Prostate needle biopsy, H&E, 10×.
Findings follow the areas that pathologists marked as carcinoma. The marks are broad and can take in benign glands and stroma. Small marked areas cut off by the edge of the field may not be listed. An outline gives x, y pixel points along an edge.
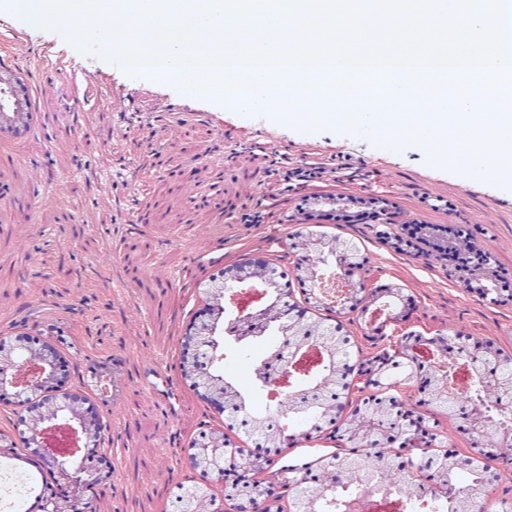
Adenocarcinoma of the prostate, Gleason pattern 3 in under 5% of the tissue.
Pattern 3:
0,58 1,138 12,133 23,131 24,129 25,130 28,128 29,123 35,114 38,103 36,96 25,83 17,79 8,70